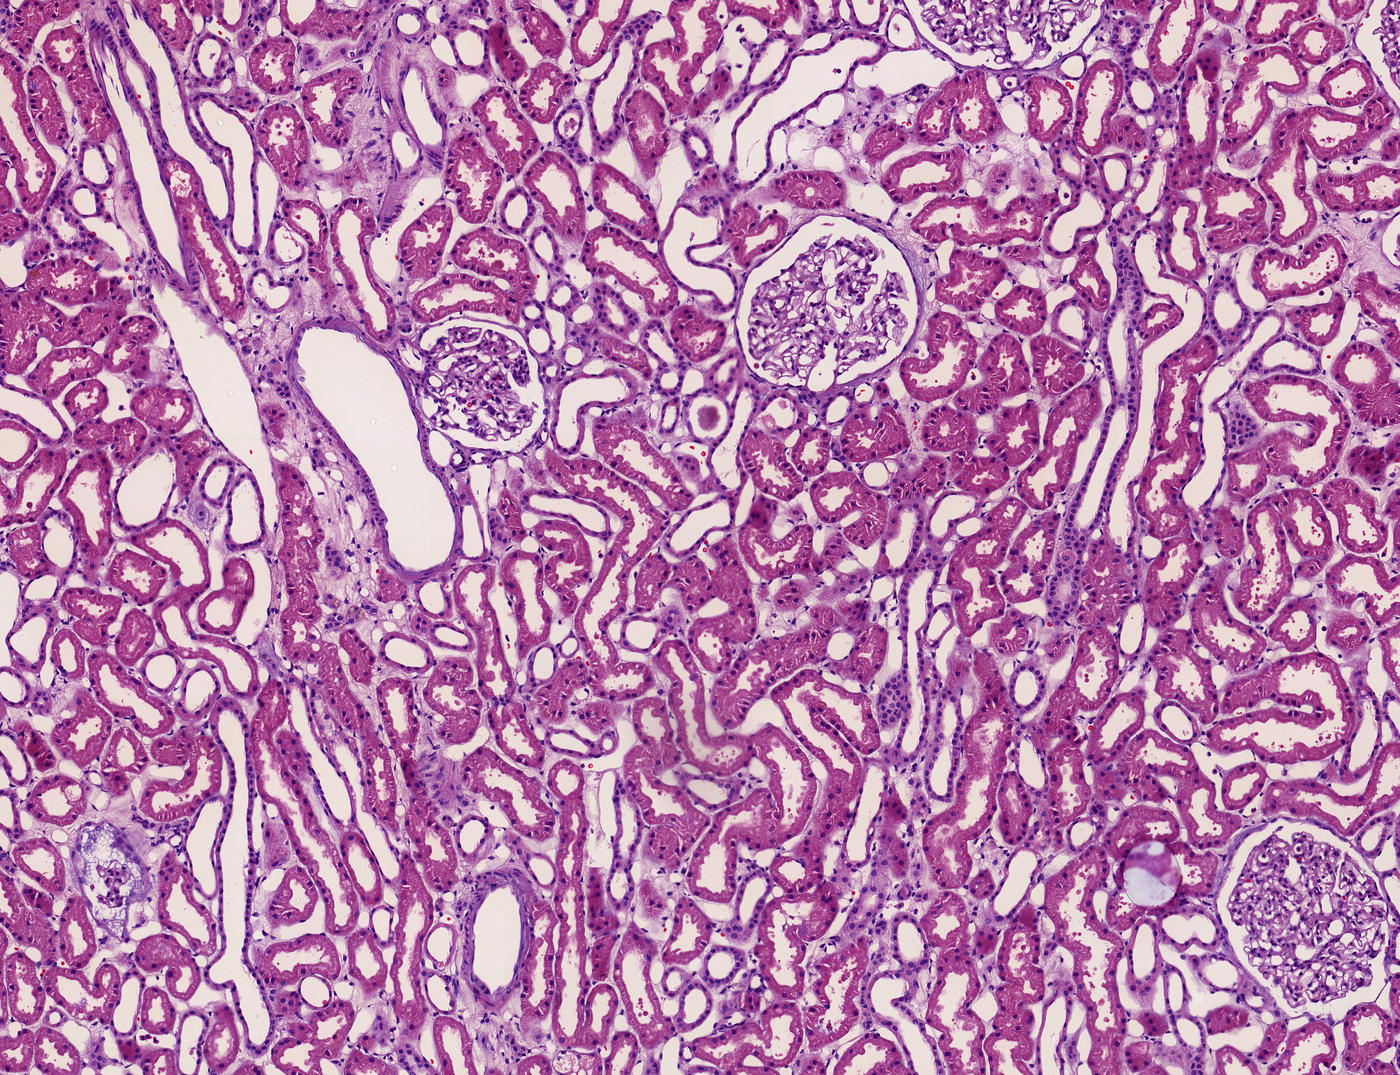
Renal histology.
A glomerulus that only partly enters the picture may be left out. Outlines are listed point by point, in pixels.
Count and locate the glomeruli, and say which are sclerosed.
4 glomeruli, none sclerotic.
Non-sclerosed:
- 424,324 414,348 413,399 433,436 461,456 484,460 512,458 532,444 549,423 552,395 542,353 527,329 503,314 478,309
- 877,215 822,208 793,227 758,264 744,289 740,344 751,371 797,391 832,392 882,376 917,332 926,277 917,251
- 900,0 904,22 922,50 950,68 1006,80 1044,76 1100,38 1116,9 1116,0 (cut by the edge)
- 1274,815 1233,849 1218,878 1214,926 1228,968 1253,1003 1293,1020 1337,1022 1376,1001 1394,962 1382,877 1352,840 1333,829